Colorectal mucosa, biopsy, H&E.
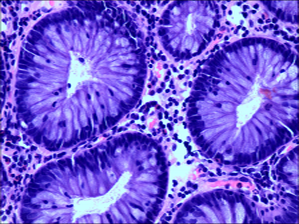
Diagnosis: low-grade intraepithelial neoplasia.